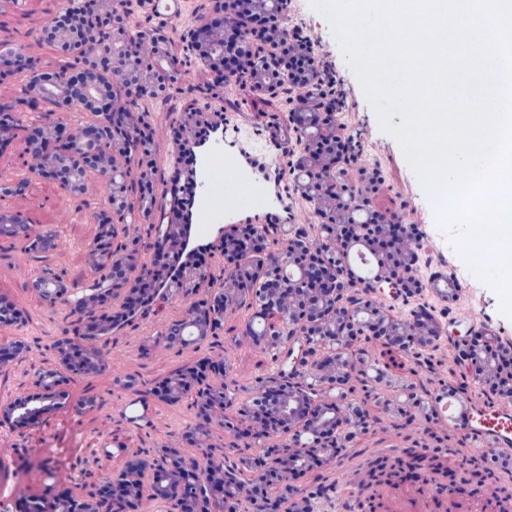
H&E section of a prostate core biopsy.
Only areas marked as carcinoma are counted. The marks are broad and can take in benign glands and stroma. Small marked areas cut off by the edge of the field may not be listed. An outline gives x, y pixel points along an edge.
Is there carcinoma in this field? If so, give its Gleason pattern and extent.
Yes: prostatic adenocarcinoma, Gleason pattern 4.
Pattern 4 in about 85% of the tissue.
Pattern 4:
0,0 5,511 511,511 511,414 405,344 239,0